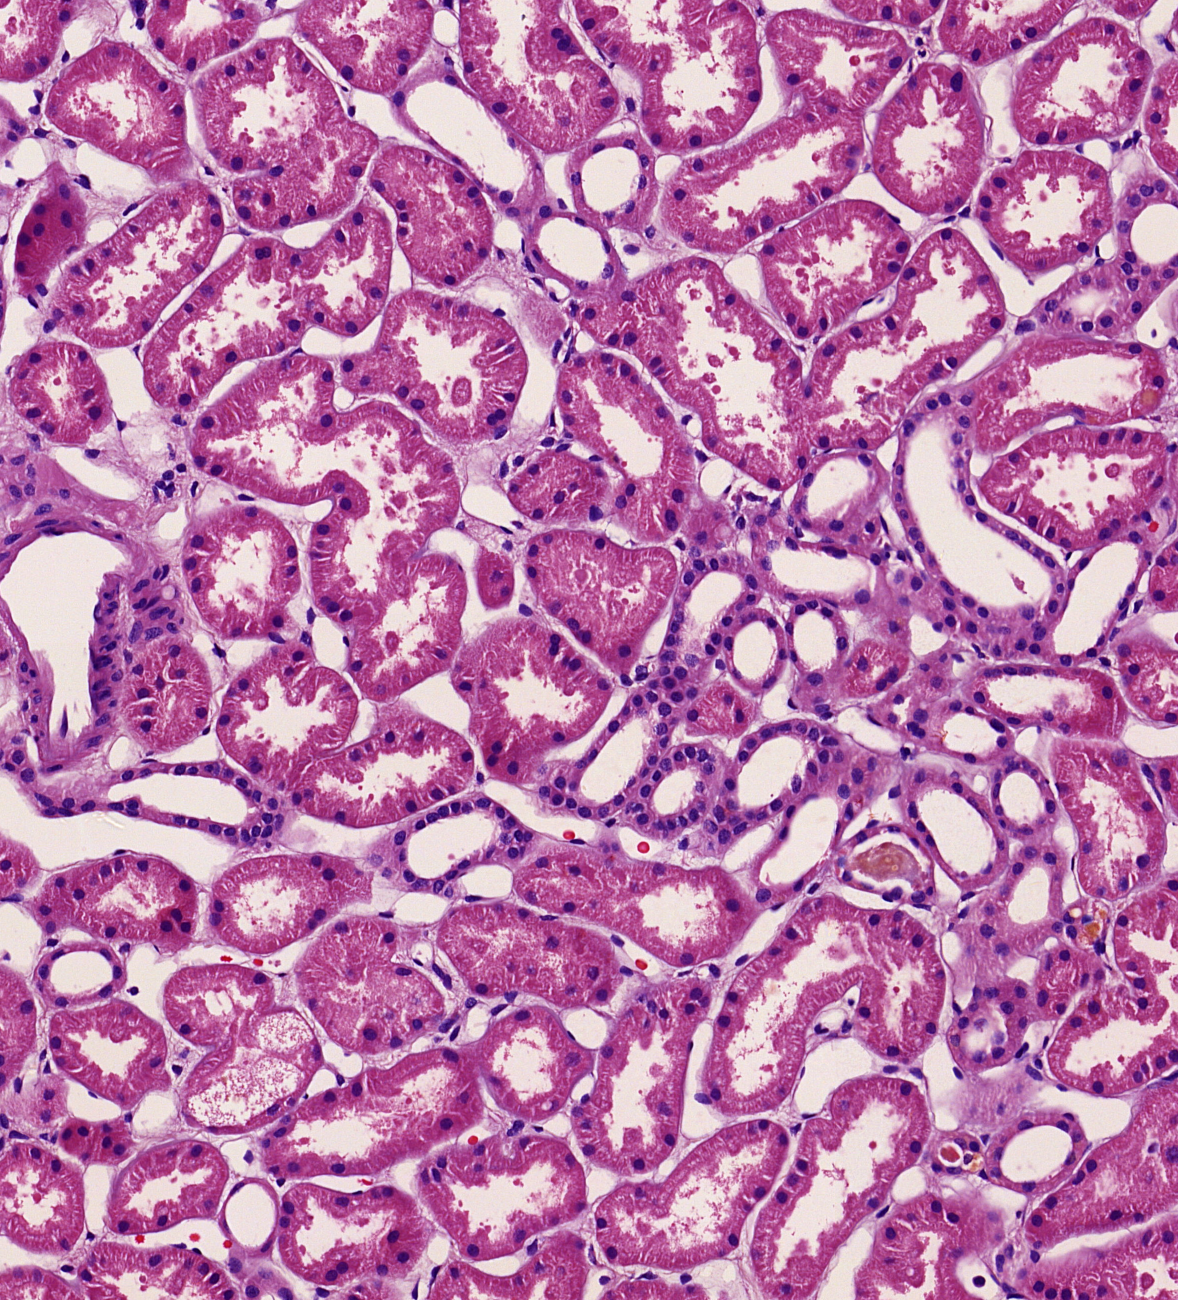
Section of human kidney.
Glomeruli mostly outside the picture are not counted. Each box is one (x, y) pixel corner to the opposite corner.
This field holds no glomerulus.